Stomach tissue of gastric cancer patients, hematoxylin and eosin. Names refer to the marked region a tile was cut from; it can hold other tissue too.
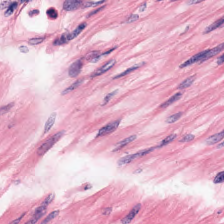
Tissue type: muscle.
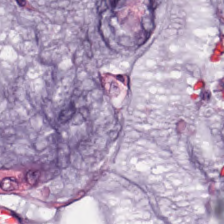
Tissue type: mucus.
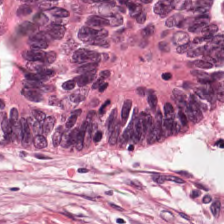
Tissue type: tumor epithelium.
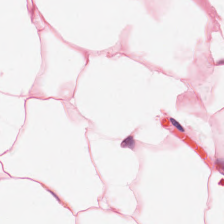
Tissue type: adipose tissue.
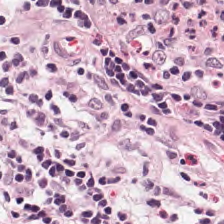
Tissue type: stroma.
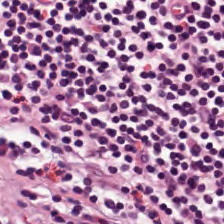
Tissue type: lymphocyte aggregate.